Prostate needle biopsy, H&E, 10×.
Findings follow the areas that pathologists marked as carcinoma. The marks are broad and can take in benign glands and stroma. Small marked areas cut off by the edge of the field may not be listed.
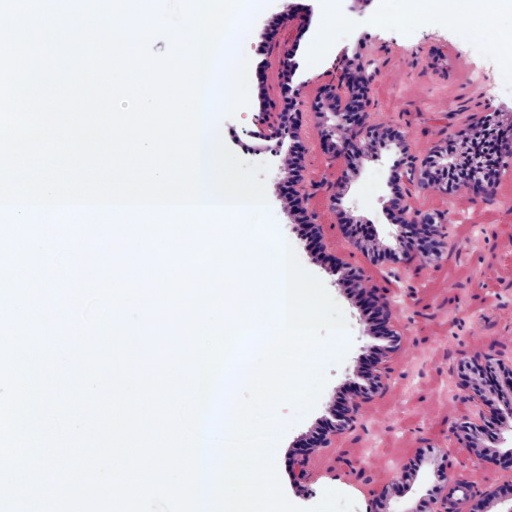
Benign prostatic tissue; no carcinoma.